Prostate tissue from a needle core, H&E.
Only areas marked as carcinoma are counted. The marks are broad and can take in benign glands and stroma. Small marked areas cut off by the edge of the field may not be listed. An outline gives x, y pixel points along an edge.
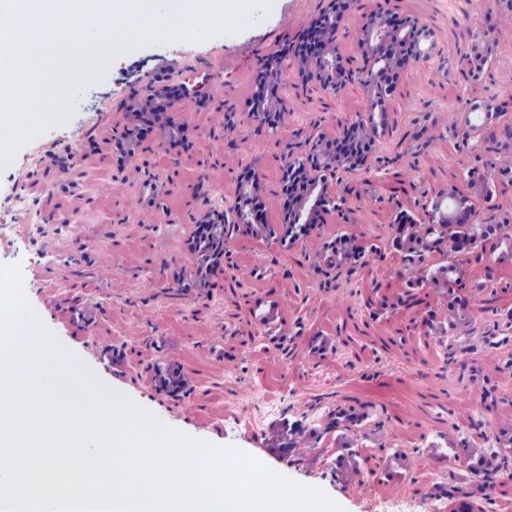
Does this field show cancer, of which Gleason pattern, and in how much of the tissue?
Yes: adenocarcinoma, Gleason pattern 4.
Pattern 4 in about 85% of the tissue.
Pattern 4:
156,108 73,260 170,412 349,511 511,511 511,0 347,0